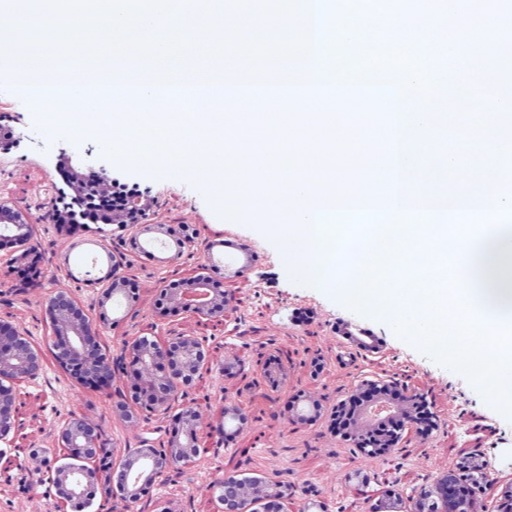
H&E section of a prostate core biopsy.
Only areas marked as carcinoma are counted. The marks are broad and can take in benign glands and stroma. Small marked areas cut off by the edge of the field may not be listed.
Diagnosis: adenocarcinoma of the prostate
Gleason pattern 3: about 55% of the tissue